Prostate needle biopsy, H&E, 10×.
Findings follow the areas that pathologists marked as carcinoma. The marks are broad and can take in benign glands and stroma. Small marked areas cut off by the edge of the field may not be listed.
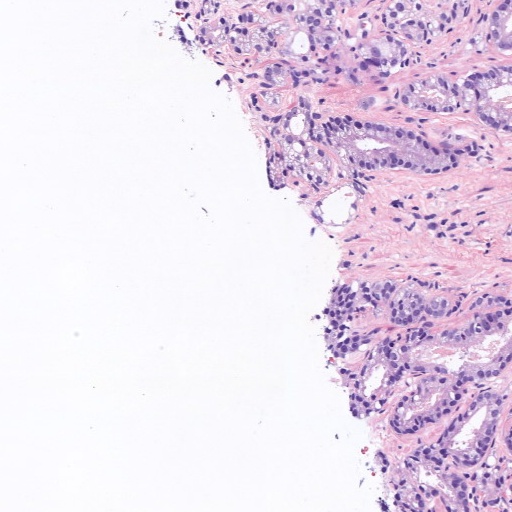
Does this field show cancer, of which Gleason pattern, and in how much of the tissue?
Yes: adenocarcinoma of the prostate, Gleason pattern 3.
Pattern 3 in about 85% of the tissue.